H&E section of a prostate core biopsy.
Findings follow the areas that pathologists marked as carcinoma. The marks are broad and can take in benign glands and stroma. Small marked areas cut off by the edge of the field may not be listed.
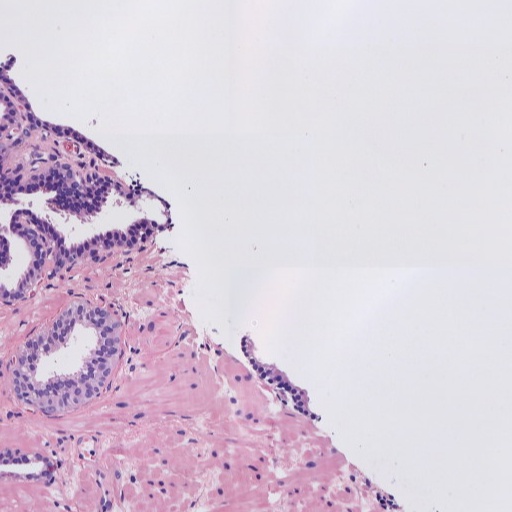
No carcinoma. Benign prostate.